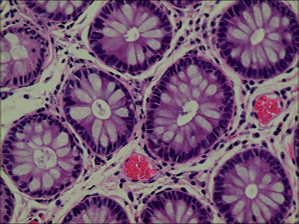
Colorectal mucosa, biopsy, H&E.
The tissue shows bland colorectal crypts without dysplasia.